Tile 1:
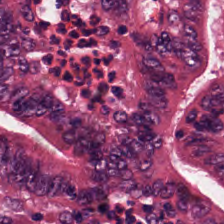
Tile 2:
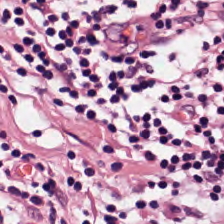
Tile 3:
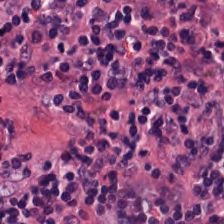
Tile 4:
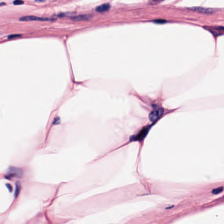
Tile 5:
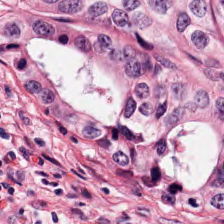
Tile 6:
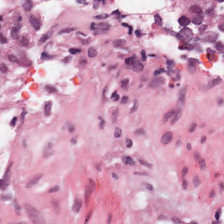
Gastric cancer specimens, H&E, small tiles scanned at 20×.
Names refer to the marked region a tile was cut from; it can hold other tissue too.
Tile 1: tumor epithelium.
Tile 2: lymphocyte aggregate.
Tile 3: lymphocyte aggregate.
Tile 4: adipose tissue.
Tile 5: tumor epithelium.
Tile 6: stroma.